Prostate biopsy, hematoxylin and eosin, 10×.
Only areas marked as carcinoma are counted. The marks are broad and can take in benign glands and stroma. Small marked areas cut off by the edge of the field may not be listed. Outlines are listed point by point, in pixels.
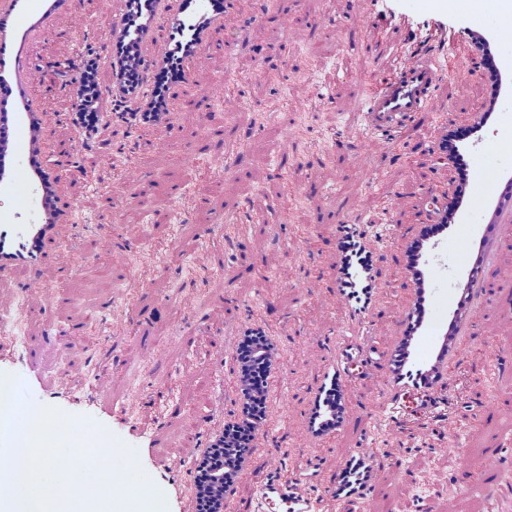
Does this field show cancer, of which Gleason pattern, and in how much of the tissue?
Benign prostatic tissue; no carcinoma.